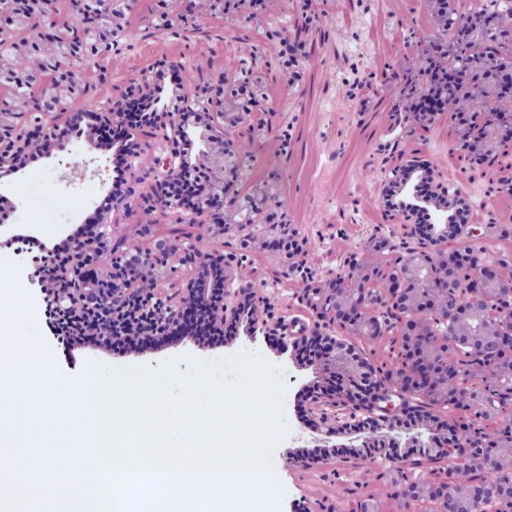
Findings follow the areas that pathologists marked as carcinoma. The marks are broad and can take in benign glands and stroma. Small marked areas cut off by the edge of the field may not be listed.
Prostate biopsy, hematoxylin and eosin, 10×.
Prostatic adenocarcinoma, Gleason pattern 4 in about 20% of the tissue.